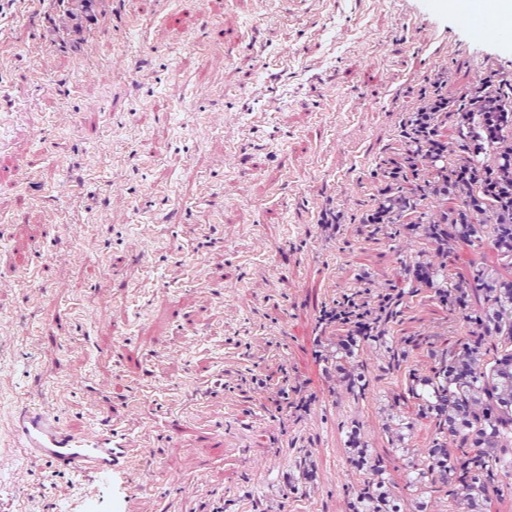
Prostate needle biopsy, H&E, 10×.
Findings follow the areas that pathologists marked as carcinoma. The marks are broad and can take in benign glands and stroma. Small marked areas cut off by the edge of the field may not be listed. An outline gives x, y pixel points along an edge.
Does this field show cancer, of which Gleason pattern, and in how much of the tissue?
Yes: adenocarcinoma of the prostate, Gleason pattern 5.
Pattern 5 in under 5% of the tissue.
Pattern 5:
61,44 78,48 99,40 109,27 121,0 62,0 58,22